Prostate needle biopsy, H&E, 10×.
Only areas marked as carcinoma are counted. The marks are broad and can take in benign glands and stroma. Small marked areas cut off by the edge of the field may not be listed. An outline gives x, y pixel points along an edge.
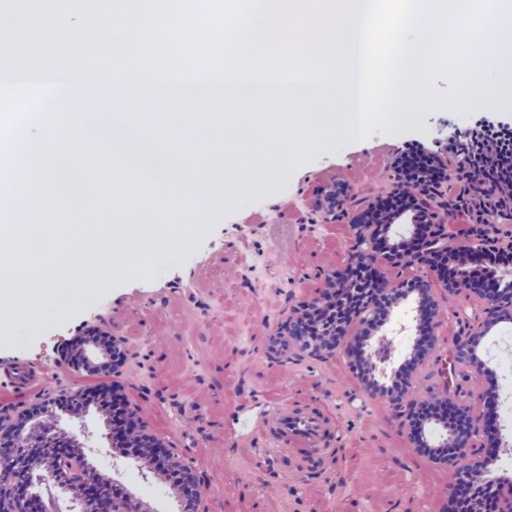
No carcinoma. Benign prostate.